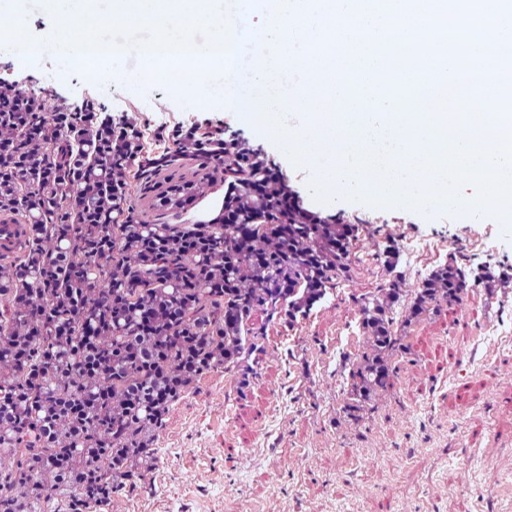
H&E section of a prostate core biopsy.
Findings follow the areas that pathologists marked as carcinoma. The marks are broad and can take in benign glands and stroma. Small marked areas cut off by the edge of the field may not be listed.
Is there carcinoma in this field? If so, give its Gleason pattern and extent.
Yes: prostatic adenocarcinoma, Gleason pattern 5.
Pattern 5 in about 55% of the tissue.